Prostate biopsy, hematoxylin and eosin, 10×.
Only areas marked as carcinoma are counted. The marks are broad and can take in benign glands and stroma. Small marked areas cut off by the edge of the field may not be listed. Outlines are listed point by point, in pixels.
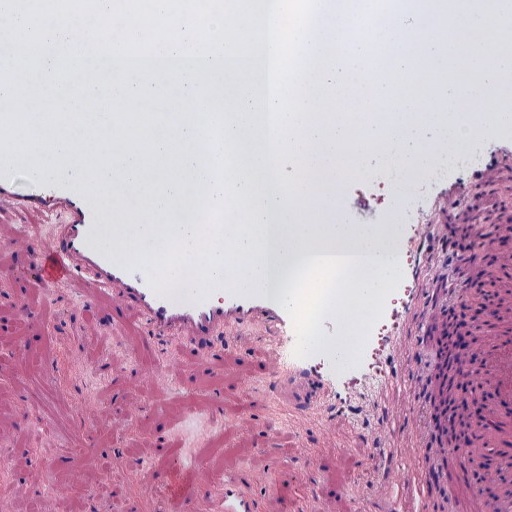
Benign prostatic tissue; no carcinoma.